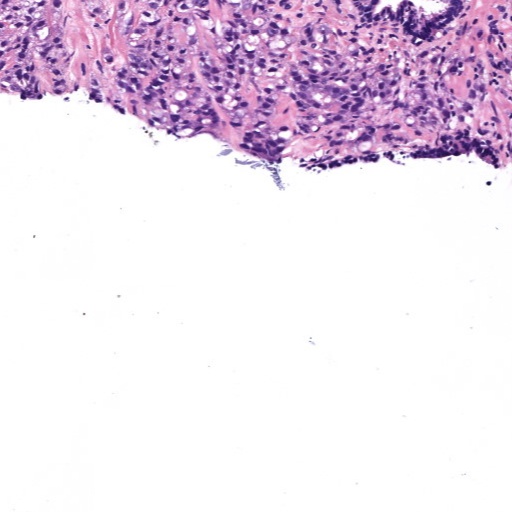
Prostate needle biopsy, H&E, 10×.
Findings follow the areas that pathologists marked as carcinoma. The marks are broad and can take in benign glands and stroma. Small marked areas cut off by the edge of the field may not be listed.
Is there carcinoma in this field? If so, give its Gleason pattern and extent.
Yes: adenocarcinoma, Gleason pattern 4.
Pattern 4 in about 60% of the tissue.